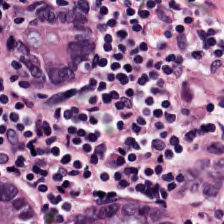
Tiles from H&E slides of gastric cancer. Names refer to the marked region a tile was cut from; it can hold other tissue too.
Region of lymphocyte aggregate.
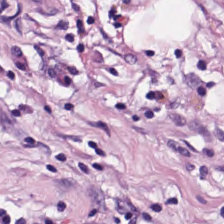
Region of stroma.
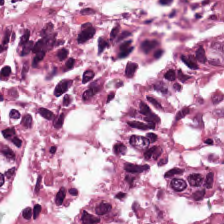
Region of tumor epithelium.
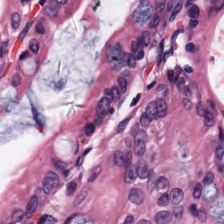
Region of tumor epithelium.